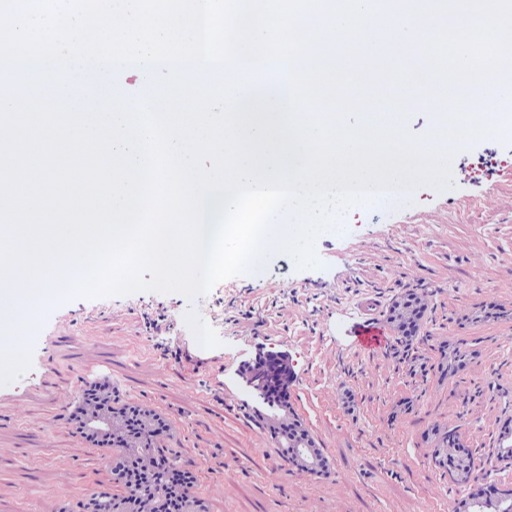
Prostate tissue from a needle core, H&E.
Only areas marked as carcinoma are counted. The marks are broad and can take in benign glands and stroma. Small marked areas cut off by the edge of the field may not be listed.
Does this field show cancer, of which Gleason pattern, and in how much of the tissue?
Yes: adenocarcinoma of the prostate, Gleason pattern 4.
Pattern 4 in about 40% of the tissue.
No cribriform glands.